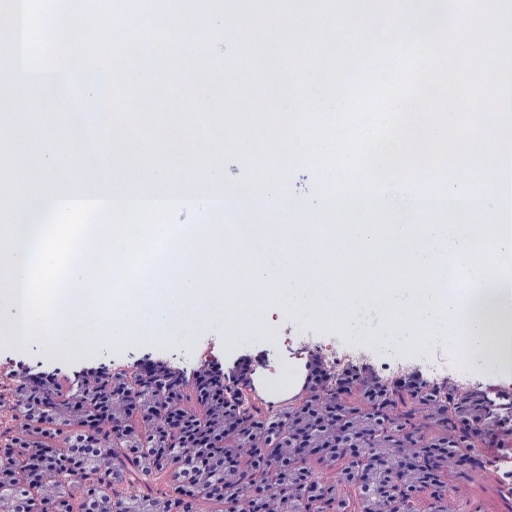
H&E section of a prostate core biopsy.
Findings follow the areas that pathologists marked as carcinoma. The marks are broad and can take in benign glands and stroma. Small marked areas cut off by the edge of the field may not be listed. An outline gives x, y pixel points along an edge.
Diagnosis: prostatic adenocarcinoma
Gleason pattern 5: about 90% of the tissue
Pattern 5:
0,365 0,511 511,511 511,393 331,365 247,398 222,374 50,384